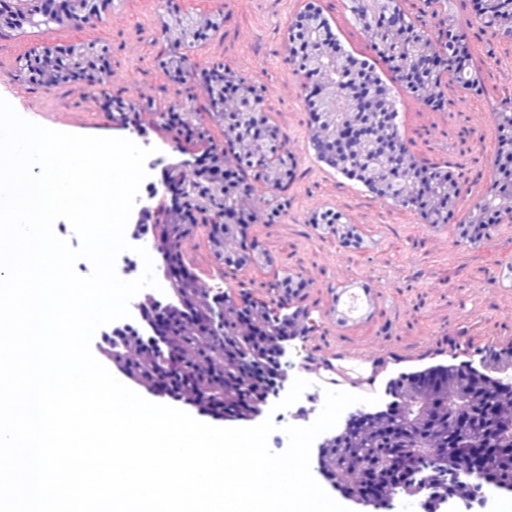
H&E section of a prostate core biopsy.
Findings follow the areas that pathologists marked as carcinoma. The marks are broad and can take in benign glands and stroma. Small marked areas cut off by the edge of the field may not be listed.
Adenocarcinoma, Gleason pattern 4 in under 5% of the tissue.